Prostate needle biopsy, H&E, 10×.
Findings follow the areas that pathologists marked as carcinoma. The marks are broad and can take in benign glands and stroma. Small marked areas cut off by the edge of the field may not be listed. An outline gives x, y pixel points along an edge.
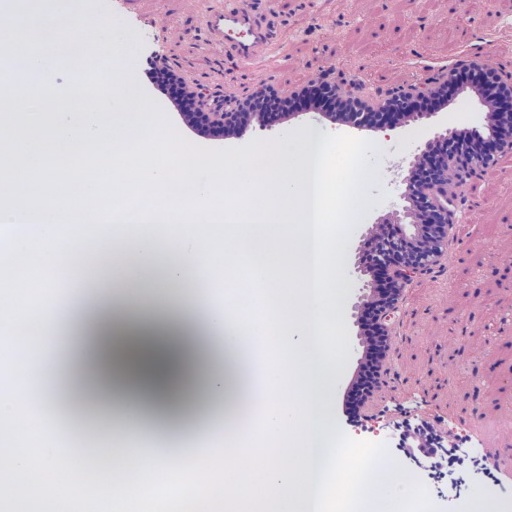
No carcinoma. Benign prostate.